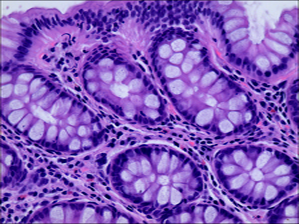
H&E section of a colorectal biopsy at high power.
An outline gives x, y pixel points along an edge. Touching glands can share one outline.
Findings: bland colorectal crypts without dysplasia.
Crypts:
0,66 0,116 19,132 57,151 88,149 103,140 97,118 61,85 29,65 10,60
19,222 137,223 131,217 118,212 111,205 98,206 87,202 47,204 36,210 30,211
84,65 87,92 120,119 140,125 159,124 164,120 162,98 152,86 151,77 137,66 106,50
115,159 114,186 125,197 161,210 191,201 202,189 200,173 193,163 170,146 142,144
155,41 151,56 158,77 180,114 218,135 246,123 251,100 237,83 208,63 199,39 179,28 171,27
164,221 164,223 242,223 239,218 224,209 204,204 185,207
207,0 207,14 225,31 233,63 268,76 285,68 298,53 298,0
214,157 220,182 247,204 269,206 298,188 298,163 276,150 236,145 221,149